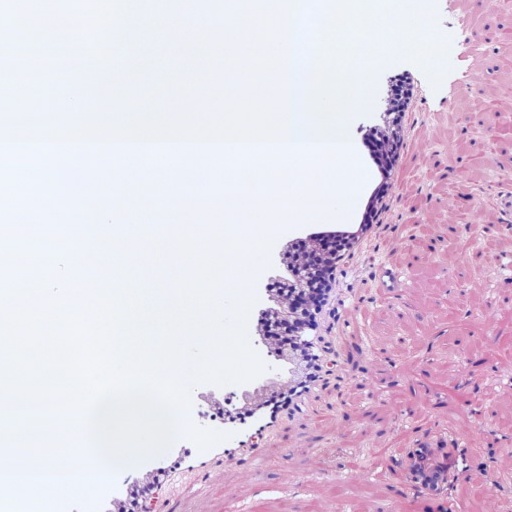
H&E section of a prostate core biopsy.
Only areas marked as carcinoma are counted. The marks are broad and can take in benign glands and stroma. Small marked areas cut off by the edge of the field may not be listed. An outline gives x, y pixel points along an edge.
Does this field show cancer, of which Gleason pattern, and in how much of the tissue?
Benign prostatic tissue; no carcinoma.